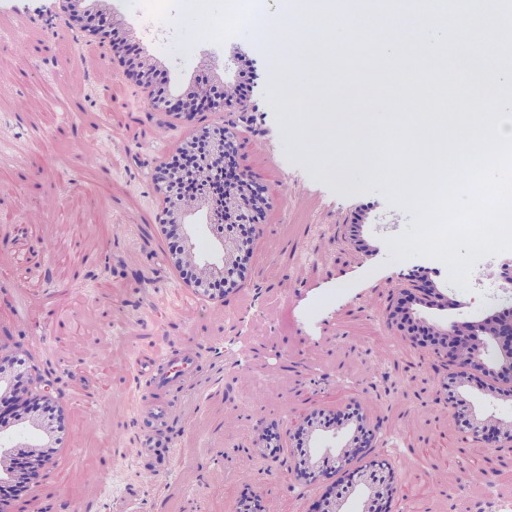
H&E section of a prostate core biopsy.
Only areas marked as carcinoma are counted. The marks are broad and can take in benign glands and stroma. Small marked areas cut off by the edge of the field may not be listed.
Benign prostatic tissue; no carcinoma.